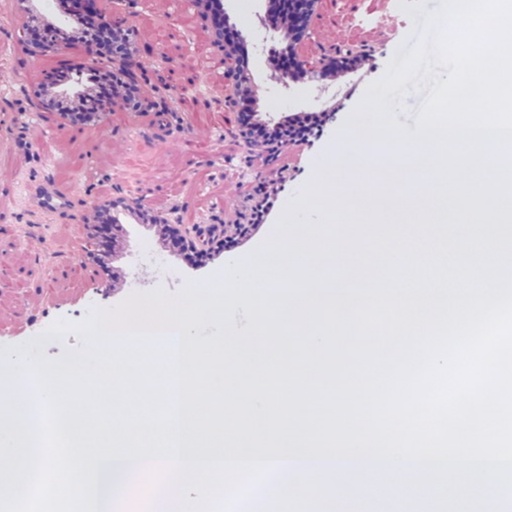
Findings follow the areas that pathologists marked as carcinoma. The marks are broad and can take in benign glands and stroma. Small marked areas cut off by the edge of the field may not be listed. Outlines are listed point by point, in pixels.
Prostate tissue from a needle core, H&E.
No carcinoma. Benign prostate.